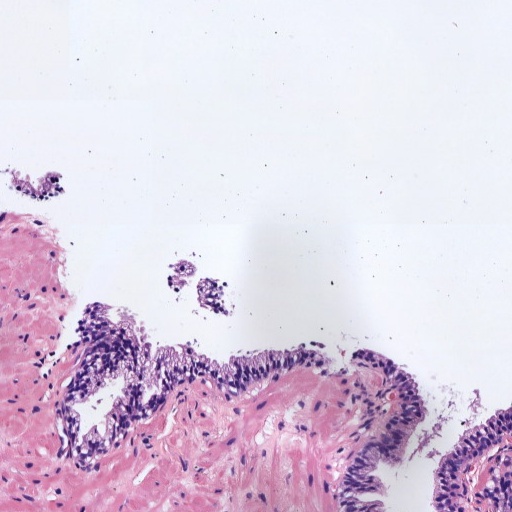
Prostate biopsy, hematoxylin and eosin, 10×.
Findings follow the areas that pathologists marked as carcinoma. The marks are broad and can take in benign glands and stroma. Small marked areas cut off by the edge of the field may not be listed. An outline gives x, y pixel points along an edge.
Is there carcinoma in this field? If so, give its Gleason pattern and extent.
No carcinoma. Benign prostate.